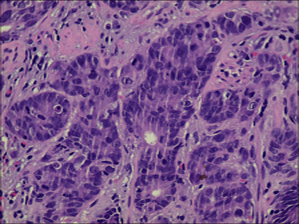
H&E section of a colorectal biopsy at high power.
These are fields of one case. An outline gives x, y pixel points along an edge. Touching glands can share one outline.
Tumor epithelium in the picture above:
(0, 40) (16, 39) (21, 30) (41, 18) (57, 0) (0, 0)
(249, 14) (236, 10) (202, 25) (167, 28) (146, 55) (122, 68) (103, 68) (90, 54) (53, 62) (44, 89) (13, 105) (5, 117) (6, 127) (20, 137) (56, 142) (27, 192) (27, 223) (61, 223) (84, 210) (125, 145) (140, 153) (140, 222) (171, 201) (174, 156) (184, 143) (190, 103) (210, 75) (220, 40) (250, 27)
(116, 207) (108, 206) (98, 210) (93, 215) (91, 223) (118, 223) (118, 214) (116, 211)
(102, 0) (111, 6) (118, 6) (131, 11) (142, 9) (148, 3) (147, 0)
(219, 130) (197, 143) (188, 165) (197, 223) (254, 223) (253, 160) (247, 149) (237, 146) (234, 130)
(283, 64) (274, 55) (260, 55) (258, 58) (260, 69) (254, 74) (254, 78) (243, 92) (230, 89) (208, 92) (200, 115) (209, 122) (218, 121) (233, 113) (251, 115) (257, 121) (270, 94) (268, 85) (280, 76)
(281, 126) (272, 131) (269, 146) (276, 196) (268, 223) (298, 223) (298, 137)
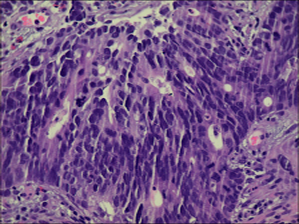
Tumor epithelium in the picture above:
(0, 18) (20, 4) (25, 3) (26, 0) (0, 0)
(298, 0) (176, 0) (170, 31) (141, 42) (62, 28) (0, 76) (0, 189) (38, 182) (103, 223) (230, 223) (244, 183) (232, 153) (254, 121) (298, 105)
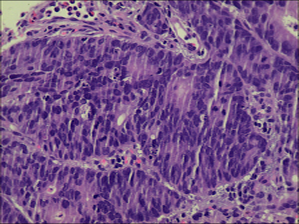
Tumor epithelium in the picture above:
(298, 0) (169, 0) (202, 64) (60, 35) (0, 52) (0, 223) (155, 223) (220, 191) (264, 150) (242, 104) (251, 85) (278, 100) (298, 188)
This is adenocarcinoma.